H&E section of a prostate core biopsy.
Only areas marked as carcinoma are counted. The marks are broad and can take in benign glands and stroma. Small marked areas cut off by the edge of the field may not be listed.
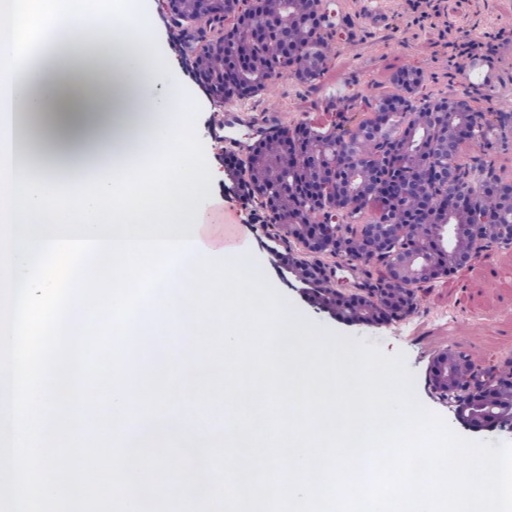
Adenocarcinoma of the prostate, Gleason pattern 4 in about 60% of the tissue.